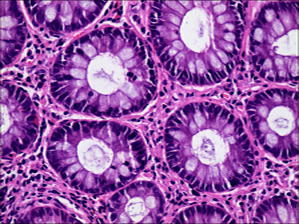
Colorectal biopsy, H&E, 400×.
Diagnosis: low-grade dysplasia (intraepithelial neoplasia).